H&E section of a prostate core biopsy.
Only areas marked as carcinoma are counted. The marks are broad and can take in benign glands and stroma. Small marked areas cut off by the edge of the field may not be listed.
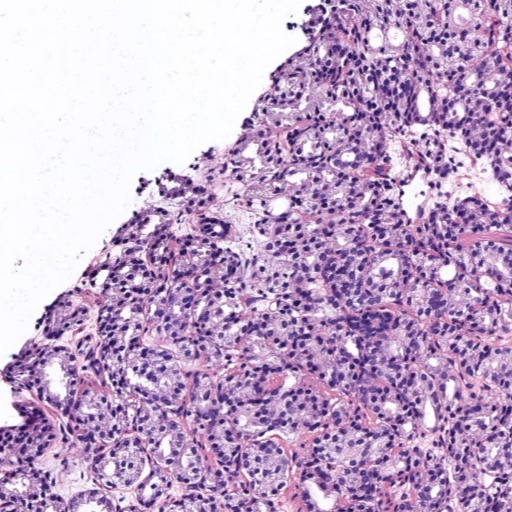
Adenocarcinoma, Gleason pattern 4 in nearly all of the tissue.